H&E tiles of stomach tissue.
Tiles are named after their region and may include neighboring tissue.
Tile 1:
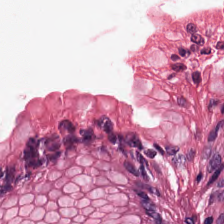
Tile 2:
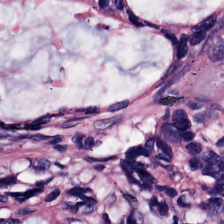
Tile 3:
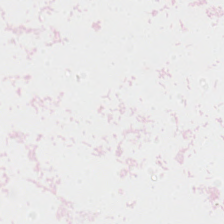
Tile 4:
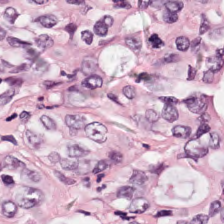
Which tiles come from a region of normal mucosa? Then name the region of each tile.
Tile 1.
Tile 1: normal mucosa.
Tile 2: mucus.
Tile 3: mucus.
Tile 4: tumor epithelium.